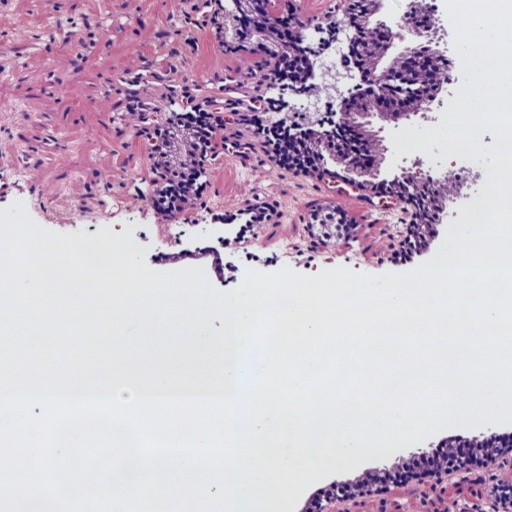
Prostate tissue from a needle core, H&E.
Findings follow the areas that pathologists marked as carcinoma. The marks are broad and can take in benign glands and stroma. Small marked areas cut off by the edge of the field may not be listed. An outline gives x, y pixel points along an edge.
Benign prostatic tissue; no carcinoma.